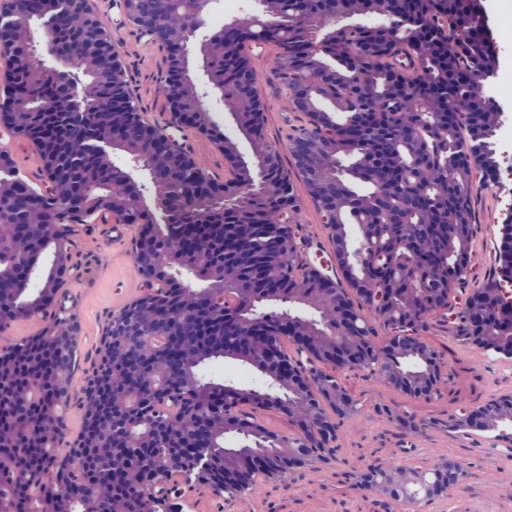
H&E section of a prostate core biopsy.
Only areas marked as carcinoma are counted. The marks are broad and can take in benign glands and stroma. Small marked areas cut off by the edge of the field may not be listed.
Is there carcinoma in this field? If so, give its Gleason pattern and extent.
Yes: adenocarcinoma of the prostate, Gleason patterns 4 and 3.
Pattern 4 in about 80% and pattern 3 in under 5% of the tissue.
Cribriform glands are present.